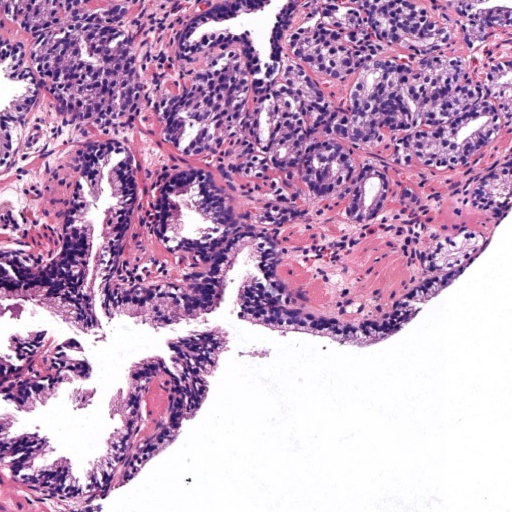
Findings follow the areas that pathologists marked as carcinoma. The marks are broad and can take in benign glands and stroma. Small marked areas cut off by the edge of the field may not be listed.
Prostate tissue from a needle core, H&E.
Diagnosis: adenocarcinoma
Gleason pattern 4: about 35% of the tissue
No cribriform glands.